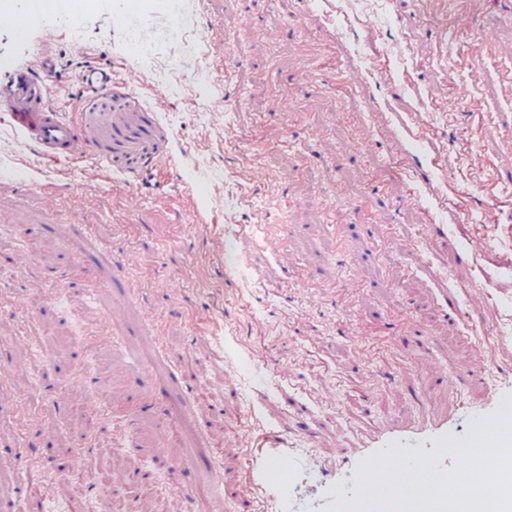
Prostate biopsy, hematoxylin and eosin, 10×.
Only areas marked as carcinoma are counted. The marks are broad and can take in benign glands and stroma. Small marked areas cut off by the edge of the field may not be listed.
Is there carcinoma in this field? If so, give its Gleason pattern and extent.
No carcinoma. Benign prostate.